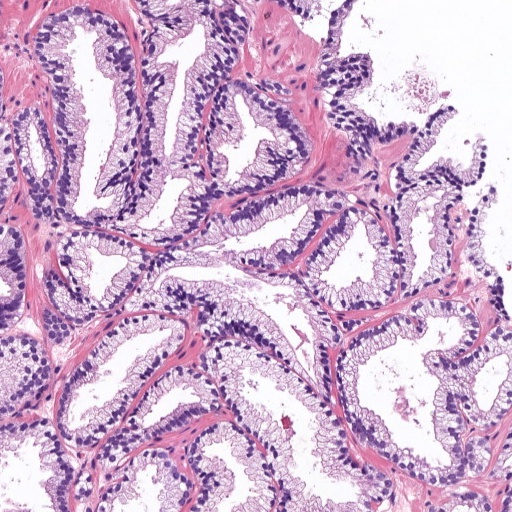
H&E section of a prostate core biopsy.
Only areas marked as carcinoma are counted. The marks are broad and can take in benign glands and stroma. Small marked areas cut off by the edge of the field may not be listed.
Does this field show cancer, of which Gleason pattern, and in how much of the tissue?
Yes: adenocarcinoma of the prostate, Gleason pattern 3.
Pattern 3 in nearly all of the tissue.